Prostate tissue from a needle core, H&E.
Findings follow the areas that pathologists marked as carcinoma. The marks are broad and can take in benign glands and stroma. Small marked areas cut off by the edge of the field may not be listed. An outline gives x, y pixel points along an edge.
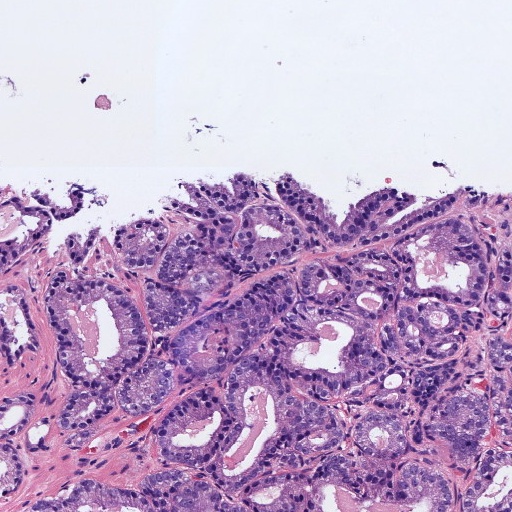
Adenocarcinoma, Gleason pattern 3 in nearly all of the tissue.
Pattern 3:
0,181 0,511 511,511 511,188 356,177 334,208 239,168 74,228 110,201